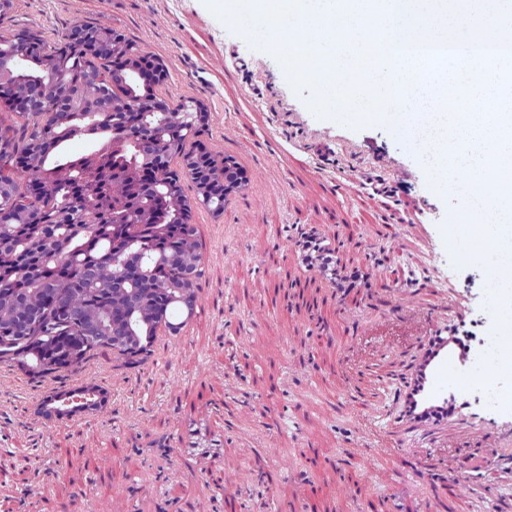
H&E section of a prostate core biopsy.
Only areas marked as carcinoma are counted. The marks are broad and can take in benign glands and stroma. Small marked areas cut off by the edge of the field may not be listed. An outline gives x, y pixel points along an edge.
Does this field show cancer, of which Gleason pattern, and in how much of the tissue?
Yes: adenocarcinoma of the prostate, Gleason pattern 4.
Pattern 4 in about 35% of the tissue.
Cribriform glands are present.
Pattern 4:
86,14 0,28 0,355 31,381 183,332 206,277 198,219 234,211 255,171 213,136 209,91 162,97 166,57